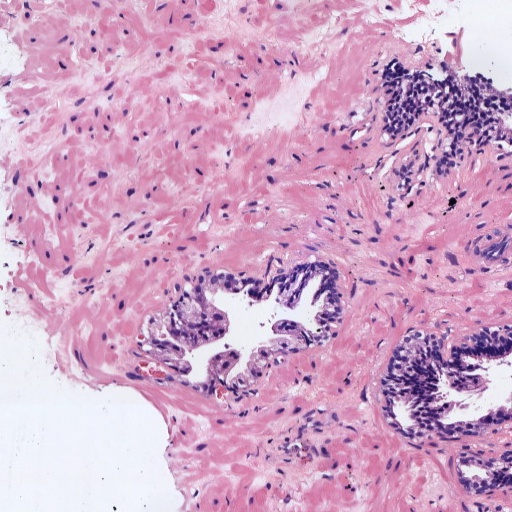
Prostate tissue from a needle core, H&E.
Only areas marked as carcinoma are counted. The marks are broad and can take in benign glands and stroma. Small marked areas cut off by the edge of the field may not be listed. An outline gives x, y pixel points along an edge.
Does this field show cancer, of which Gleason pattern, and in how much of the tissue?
Benign prostatic tissue; no carcinoma.